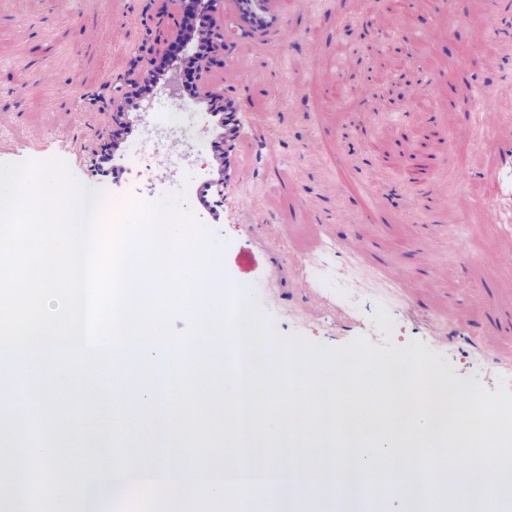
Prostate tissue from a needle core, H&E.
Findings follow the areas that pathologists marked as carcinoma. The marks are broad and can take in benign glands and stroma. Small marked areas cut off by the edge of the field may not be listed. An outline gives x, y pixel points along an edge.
No carcinoma. Benign prostate.